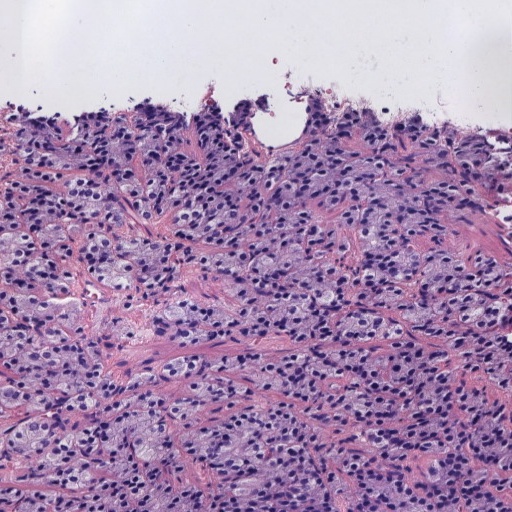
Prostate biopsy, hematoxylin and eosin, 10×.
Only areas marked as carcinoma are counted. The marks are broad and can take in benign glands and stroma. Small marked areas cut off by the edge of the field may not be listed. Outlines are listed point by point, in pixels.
Prostatic adenocarcinoma, Gleason pattern 5 in nearly all of the tissue.
Pattern 5:
0,109 0,511 511,511 511,137